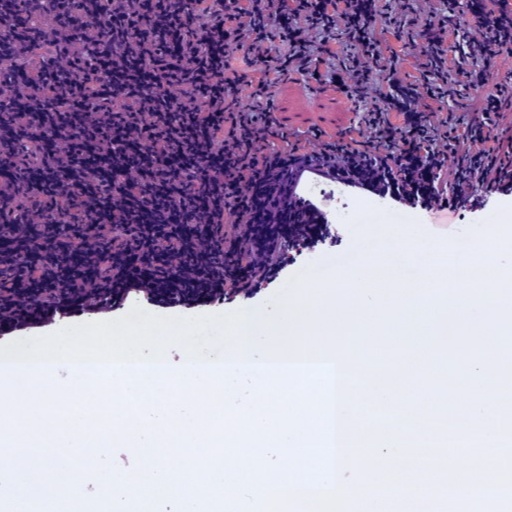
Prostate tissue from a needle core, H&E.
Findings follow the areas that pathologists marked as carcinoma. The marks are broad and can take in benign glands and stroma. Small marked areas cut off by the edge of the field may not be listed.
Prostatic adenocarcinoma, Gleason pattern 5 in nearly all of the tissue.